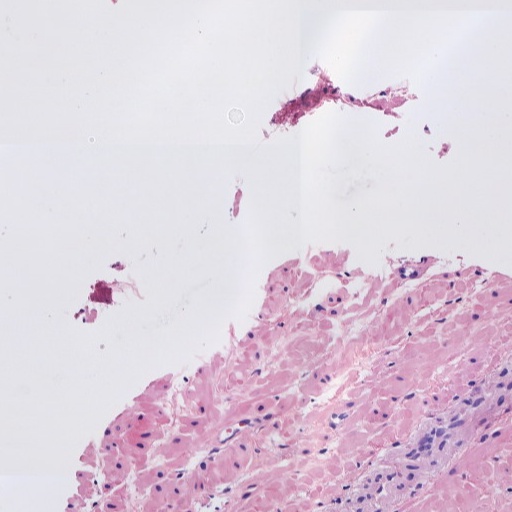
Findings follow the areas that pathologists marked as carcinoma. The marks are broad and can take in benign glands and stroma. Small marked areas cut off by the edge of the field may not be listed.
Prostate needle biopsy, H&E, 10×.
No carcinoma. Benign prostate.